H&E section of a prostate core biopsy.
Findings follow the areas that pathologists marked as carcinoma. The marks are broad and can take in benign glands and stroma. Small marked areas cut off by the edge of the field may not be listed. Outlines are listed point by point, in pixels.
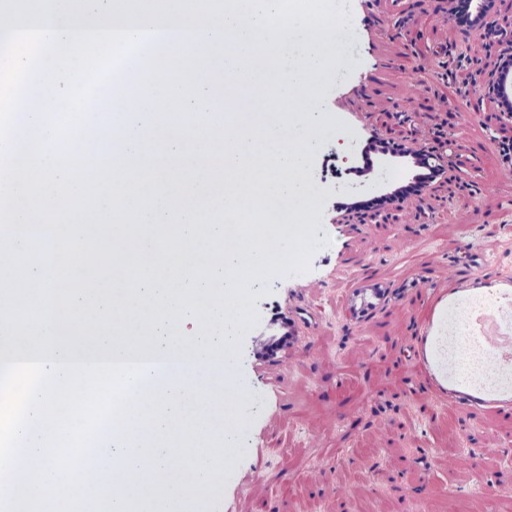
Benign prostatic tissue; no carcinoma.